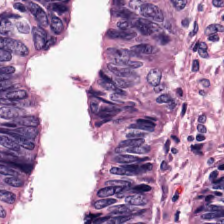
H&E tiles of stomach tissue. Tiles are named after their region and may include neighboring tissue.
Tissue type: tumor epithelium.
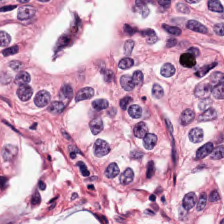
Tissue type: tumor epithelium.
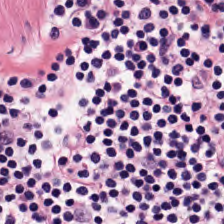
Tissue type: lymphocyte aggregate.
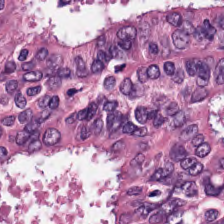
Tissue type: tumor epithelium.